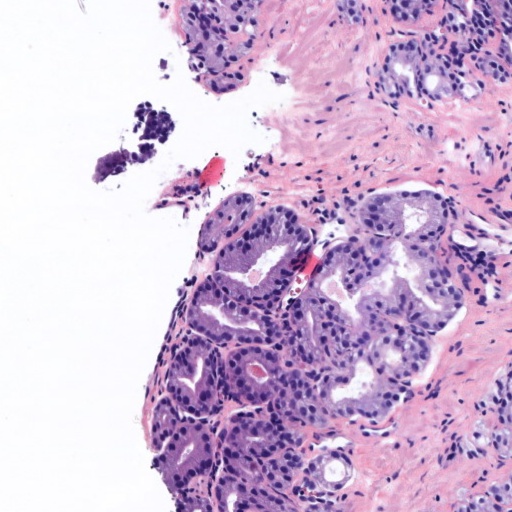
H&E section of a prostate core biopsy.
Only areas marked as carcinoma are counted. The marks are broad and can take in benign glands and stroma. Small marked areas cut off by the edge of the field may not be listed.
Prostatic adenocarcinoma, Gleason pattern 4 in about 55% of the tissue.
Cribriform pattern: absent.